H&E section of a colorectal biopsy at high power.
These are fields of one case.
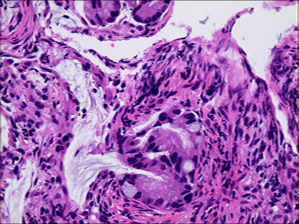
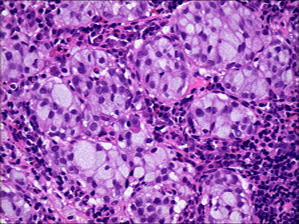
Impression: adenocarcinoma.